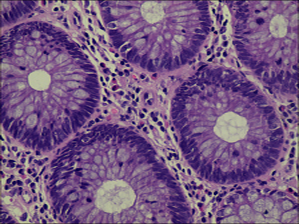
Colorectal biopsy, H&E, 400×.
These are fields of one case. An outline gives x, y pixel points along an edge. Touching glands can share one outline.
Glands in the picture above:
0,25 13,22 18,17 32,10 35,7 36,0 0,0
31,22 0,34 0,123 26,145 47,151 93,111 98,85 92,64 63,32
51,163 50,193 65,223 187,223 189,219 173,178 156,160 153,149 132,131 98,125 64,147
99,0 115,51 149,71 173,69 197,56 209,31 206,0
201,66 174,98 172,117 183,155 196,172 220,183 269,170 282,142 273,109 244,77
217,223 298,223 298,203 283,192 247,187 226,200
225,0 236,10 233,42 240,60 271,87 298,94 298,0
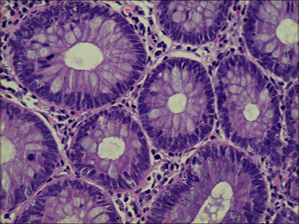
Glands in the picture above:
0,99 0,208 22,201 48,178 57,147 36,115
32,14 9,46 15,70 38,95 71,107 98,106 139,76 147,57 120,14 85,2
15,221 15,223 121,223 108,197 83,183 71,180 57,181 49,186 40,197 24,209 22,216
96,114 79,130 73,143 75,166 109,187 137,184 149,165 148,150 137,125 122,112
186,58 167,60 156,67 139,97 145,130 153,141 168,150 198,142 210,130 212,120 208,79 196,61
264,184 241,152 218,145 200,147 187,168 187,181 175,184 169,196 157,200 146,223 258,223 266,207
160,22 175,39 201,43 215,35 233,0 160,0
232,55 223,60 216,87 225,132 244,147 249,144 261,155 270,154 270,165 279,166 285,157 292,157 290,177 285,187 290,199 298,201 298,84 286,97 290,139 288,145 282,147 278,138 280,115 274,89 250,61 241,55
247,0 242,31 245,47 283,76 298,77 298,0
274,220 274,223 298,223 298,214 291,209 282,209 278,212
Impression: low-grade dysplasia (intraepithelial neoplasia).